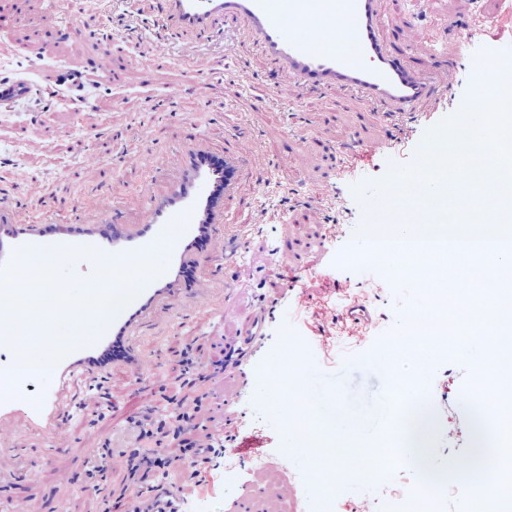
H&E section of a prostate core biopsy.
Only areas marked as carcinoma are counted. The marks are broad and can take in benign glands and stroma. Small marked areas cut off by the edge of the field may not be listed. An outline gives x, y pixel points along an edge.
Benign prostatic tissue; no carcinoma.